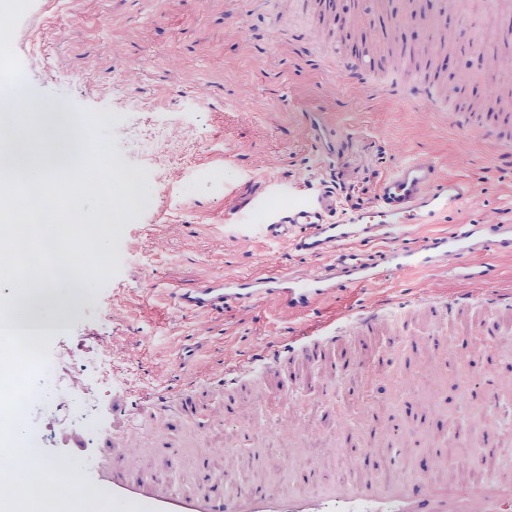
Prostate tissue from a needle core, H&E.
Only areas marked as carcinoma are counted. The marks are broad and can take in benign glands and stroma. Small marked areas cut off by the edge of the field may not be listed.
No carcinoma. Benign prostate.